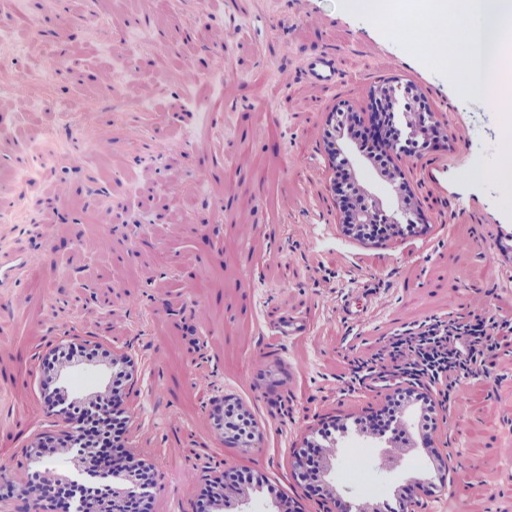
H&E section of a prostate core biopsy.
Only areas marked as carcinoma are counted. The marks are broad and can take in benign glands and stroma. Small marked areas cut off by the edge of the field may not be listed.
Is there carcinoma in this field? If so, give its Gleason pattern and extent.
No carcinoma. Benign prostate.